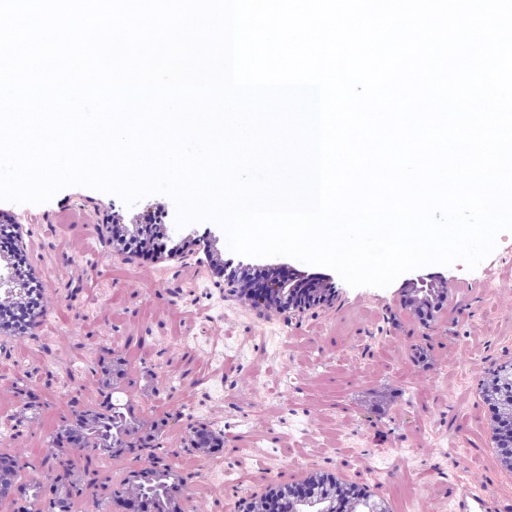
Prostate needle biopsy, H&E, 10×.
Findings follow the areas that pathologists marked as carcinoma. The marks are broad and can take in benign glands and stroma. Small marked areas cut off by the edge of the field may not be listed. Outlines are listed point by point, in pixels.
Adenocarcinoma of the prostate, Gleason pattern 3 in about 40% of the tissue.
Pattern 3:
225,424 203,392 158,391 138,355 93,334 50,411 0,438 0,511 184,511 220,474
405,276 343,367 350,399 409,511 511,511 511,348 480,343 436,269